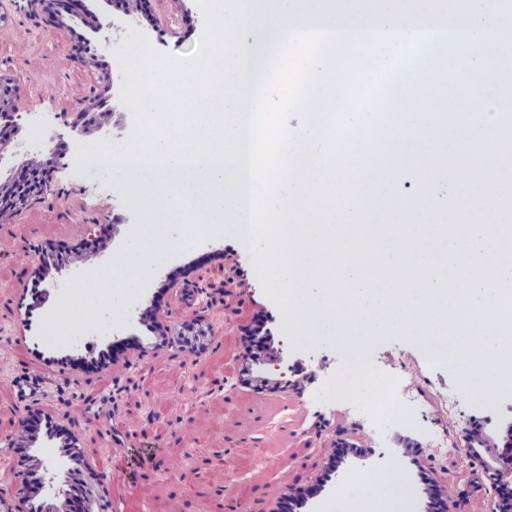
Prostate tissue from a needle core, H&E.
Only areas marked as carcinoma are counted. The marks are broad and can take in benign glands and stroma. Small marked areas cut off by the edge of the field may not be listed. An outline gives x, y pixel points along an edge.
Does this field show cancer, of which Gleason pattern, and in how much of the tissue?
Benign prostatic tissue; no carcinoma.